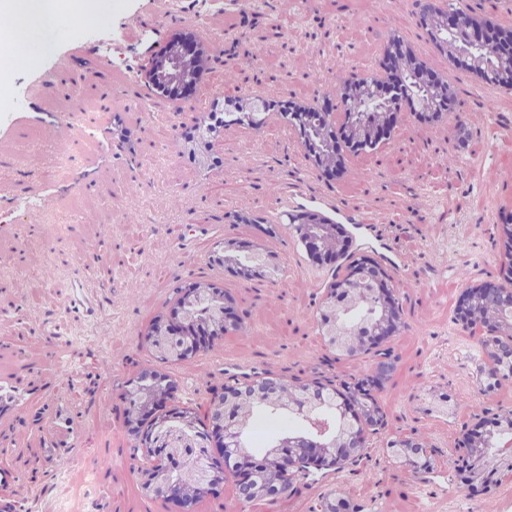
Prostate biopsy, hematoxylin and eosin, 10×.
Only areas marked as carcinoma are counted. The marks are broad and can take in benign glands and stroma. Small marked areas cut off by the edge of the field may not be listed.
Prostatic adenocarcinoma, Gleason pattern 3 in about 50% of the tissue.